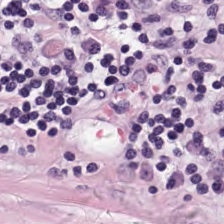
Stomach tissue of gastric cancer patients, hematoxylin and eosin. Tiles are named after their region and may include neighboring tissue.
Tissue type: lymphocyte aggregate.
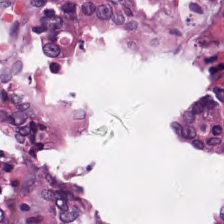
Tissue type: tumor epithelium.
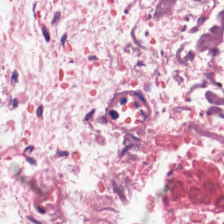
Tissue type: debris.
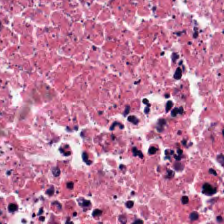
Tissue type: debris.
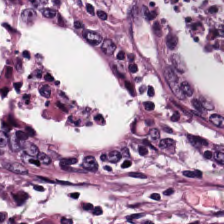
Tissue type: tumor epithelium.
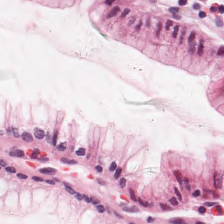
Tissue type: normal mucosa.